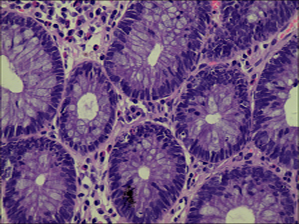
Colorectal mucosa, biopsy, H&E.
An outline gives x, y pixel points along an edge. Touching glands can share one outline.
Epithelium:
(4, 12) (0, 14) (0, 136) (34, 133) (55, 113) (63, 67) (58, 50) (41, 26) (29, 17)
(1, 147) (0, 176) (6, 183) (3, 203) (10, 223) (63, 223) (75, 196) (75, 171) (69, 154) (47, 138)
(88, 62) (79, 64) (68, 82) (59, 131) (62, 139) (82, 154) (106, 139) (112, 129) (115, 97) (99, 66)
(209, 0) (141, 0) (132, 5) (115, 29) (104, 60) (111, 79) (131, 96) (155, 99) (170, 94) (202, 43) (199, 35) (209, 22)
(150, 122) (138, 126) (111, 153) (111, 197) (118, 213) (133, 223) (153, 223) (183, 184) (183, 153) (166, 128)
(224, 64) (199, 72) (176, 111) (176, 128) (185, 146) (196, 157) (213, 162) (249, 139) (247, 83) (237, 69) (230, 71)
(292, 201) (287, 187) (270, 171) (243, 165) (226, 170) (201, 187) (191, 201) (186, 223) (293, 223)
(207, 57) (217, 59) (247, 46) (253, 38) (263, 40) (298, 8) (298, 0) (222, 0) (223, 24) (215, 32)
(298, 37) (291, 39) (265, 66) (255, 92) (253, 112) (256, 146) (283, 163) (292, 159) (295, 168) (298, 168)
Diagnosis: low-grade intraepithelial neoplasia.